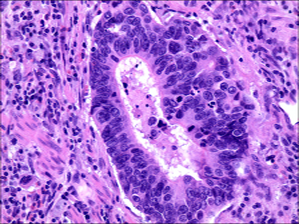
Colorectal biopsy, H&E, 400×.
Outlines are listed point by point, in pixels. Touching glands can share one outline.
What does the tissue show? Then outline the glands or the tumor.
Adenocarcinoma.
Tumor:
107,12 91,37 91,114 121,186 149,223 196,223 232,197 253,106 197,23 159,24 142,4